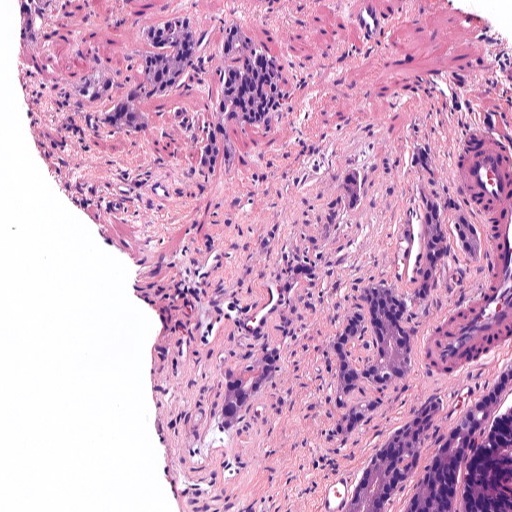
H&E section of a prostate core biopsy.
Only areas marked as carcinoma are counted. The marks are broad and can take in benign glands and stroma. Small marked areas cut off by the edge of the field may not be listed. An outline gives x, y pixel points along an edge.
Adenocarcinoma, Gleason pattern 4 in under 5% of the tissue.
Pattern 4:
511,356 468,418 437,450 418,483 394,511 452,511 457,475 464,461 462,511 511,511 511,406 474,447 511,388